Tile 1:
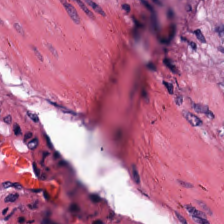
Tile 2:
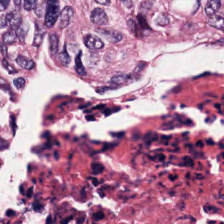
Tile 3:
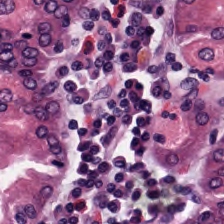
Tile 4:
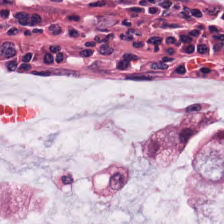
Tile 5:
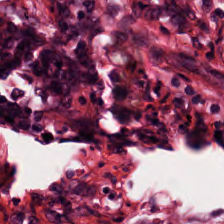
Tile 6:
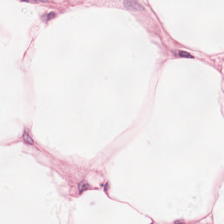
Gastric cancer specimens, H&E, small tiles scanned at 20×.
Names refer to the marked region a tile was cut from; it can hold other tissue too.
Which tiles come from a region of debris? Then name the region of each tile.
Tile 2.
Tile 1: muscle.
Tile 2: debris.
Tile 3: normal mucosa.
Tile 4: mucus.
Tile 5: tumor epithelium.
Tile 6: adipose tissue.